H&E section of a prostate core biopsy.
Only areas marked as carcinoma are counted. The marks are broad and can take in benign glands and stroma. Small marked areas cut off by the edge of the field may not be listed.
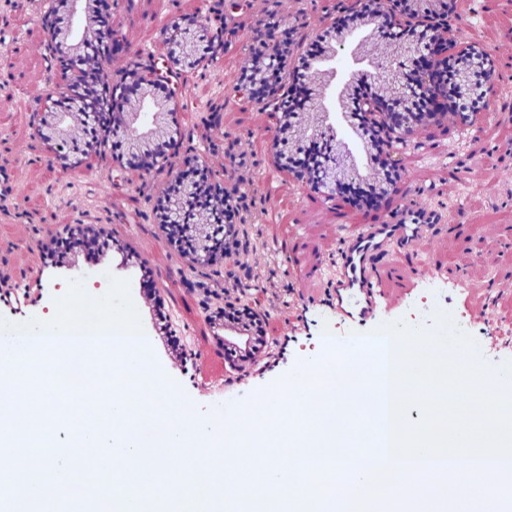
No carcinoma. Benign prostate.